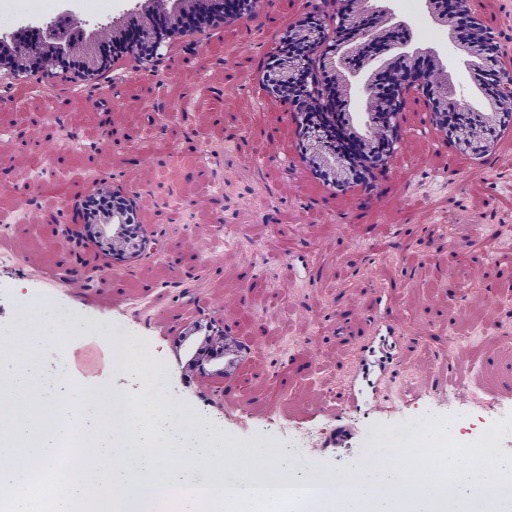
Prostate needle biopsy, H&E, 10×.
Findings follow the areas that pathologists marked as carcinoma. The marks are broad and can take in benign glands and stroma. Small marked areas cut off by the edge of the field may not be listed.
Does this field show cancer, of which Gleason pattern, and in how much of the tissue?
No carcinoma. Benign prostate.